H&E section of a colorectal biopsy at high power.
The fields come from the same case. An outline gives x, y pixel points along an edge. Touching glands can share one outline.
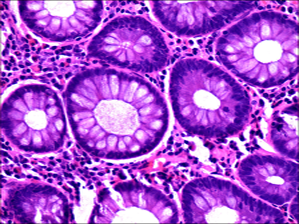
Glands in the picture above:
(11, 92) (0, 104) (0, 126) (9, 139) (21, 149) (37, 152) (61, 146) (64, 118) (55, 93) (43, 85) (26, 85)
(15, 193) (12, 209) (23, 223) (67, 223) (67, 199) (55, 188) (29, 184)
(19, 0) (20, 15) (31, 31) (53, 40) (84, 35) (102, 11) (101, 0)
(76, 74) (62, 95) (81, 147) (91, 155) (131, 158) (156, 146) (166, 129) (167, 110) (151, 84) (140, 75) (108, 67)
(87, 49) (111, 64) (145, 71) (160, 67) (167, 54) (162, 35) (142, 17) (116, 17) (93, 38)
(89, 223) (177, 223) (176, 207) (159, 190) (136, 179) (102, 189)
(153, 10) (171, 30) (198, 34) (220, 28) (254, 0) (153, 0)
(177, 62) (170, 74) (170, 94) (179, 123) (206, 137) (240, 130) (249, 109) (245, 90) (204, 60)
(183, 189) (185, 223) (283, 223) (278, 209) (247, 196) (228, 180) (208, 176)
(271, 10) (254, 13) (228, 28) (219, 37) (216, 49) (226, 67) (258, 86) (277, 85) (298, 73) (298, 23)
(242, 160) (240, 177) (258, 196) (281, 204) (298, 190) (298, 164) (286, 162) (277, 156) (249, 155)
(294, 104) (274, 119) (271, 136) (276, 151) (298, 161) (298, 104)
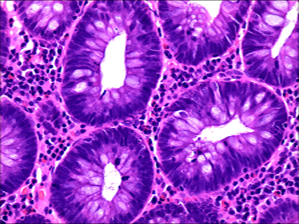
Glands in the picture above:
(4, 97) (0, 99) (0, 196) (20, 186) (32, 169) (36, 138) (24, 113)
(14, 6) (33, 35) (56, 39) (75, 18) (80, 0) (16, 0)
(138, 134) (120, 124) (84, 139) (58, 165) (54, 207) (66, 223) (129, 223) (151, 191) (153, 167)
(140, 0) (93, 0) (72, 35) (62, 94) (86, 123) (100, 126) (140, 113) (156, 84) (162, 50)
(134, 223) (218, 223) (212, 205) (162, 203)
(269, 90) (254, 83) (206, 82) (191, 99) (173, 104) (174, 113) (158, 143) (174, 184) (209, 192) (263, 164) (280, 142) (286, 120) (284, 107)
(175, 57) (196, 64) (220, 55) (235, 39) (250, 0) (159, 0) (165, 35) (178, 49)
(255, 0) (242, 41) (243, 61) (257, 77) (274, 85) (298, 81) (298, 1)
(298, 205) (285, 202) (270, 208) (259, 217) (258, 223) (298, 223)
Impression: low-grade intraepithelial neoplasia.